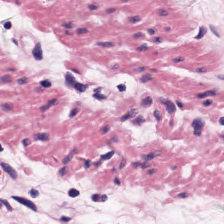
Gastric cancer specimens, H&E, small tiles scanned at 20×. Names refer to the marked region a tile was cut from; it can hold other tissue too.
Tissue class: muscle.
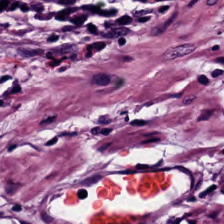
Tissue class: stroma.
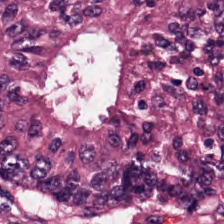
Tissue class: tumor epithelium.
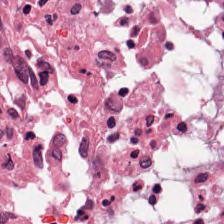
Tissue class: debris.